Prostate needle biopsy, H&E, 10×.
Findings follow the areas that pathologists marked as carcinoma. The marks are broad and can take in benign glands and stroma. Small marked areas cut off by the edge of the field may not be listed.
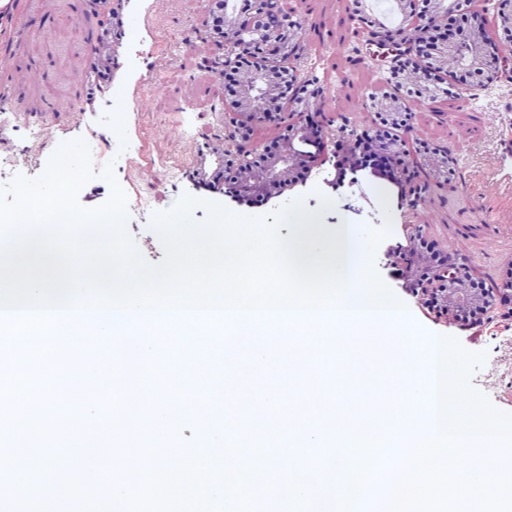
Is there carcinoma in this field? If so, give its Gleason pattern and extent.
Yes: adenocarcinoma, Gleason pattern 3.
Pattern 3 in about 25% of the tissue.